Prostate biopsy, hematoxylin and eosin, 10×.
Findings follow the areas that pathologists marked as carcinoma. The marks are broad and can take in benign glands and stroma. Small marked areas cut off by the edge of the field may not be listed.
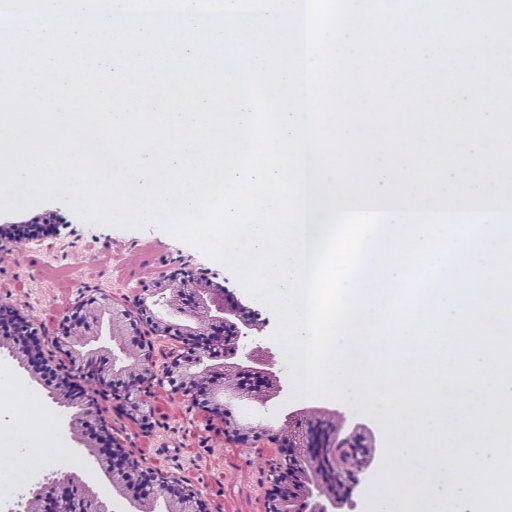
No carcinoma. Benign prostate.